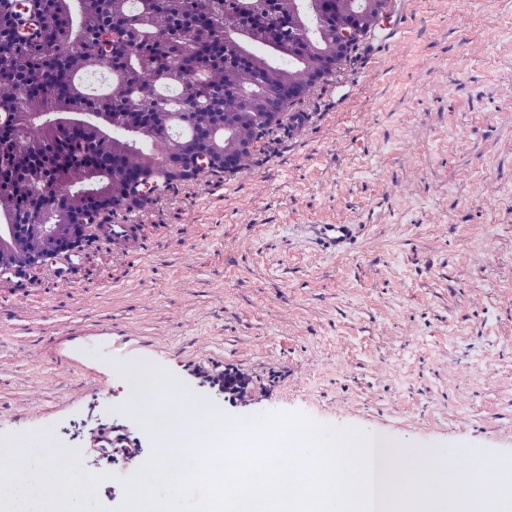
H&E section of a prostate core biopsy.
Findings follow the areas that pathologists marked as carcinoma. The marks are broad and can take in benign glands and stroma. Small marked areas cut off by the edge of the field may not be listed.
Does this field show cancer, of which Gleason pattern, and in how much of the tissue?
Yes: prostatic adenocarcinoma, Gleason pattern 4.
Pattern 4 in about 35% of the tissue.
There is a cribriform component.